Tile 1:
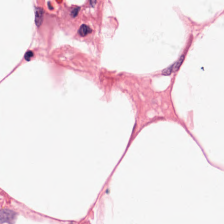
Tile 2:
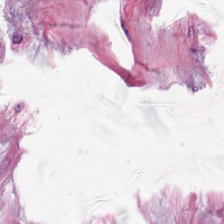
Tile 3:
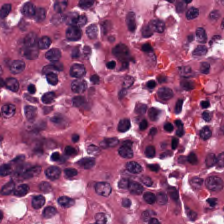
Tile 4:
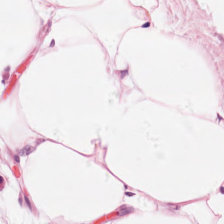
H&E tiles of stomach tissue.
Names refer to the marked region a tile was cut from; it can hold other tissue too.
Tile 1: adipose tissue.
Tile 2: mucin.
Tile 3: tumor epithelium.
Tile 4: adipose tissue.